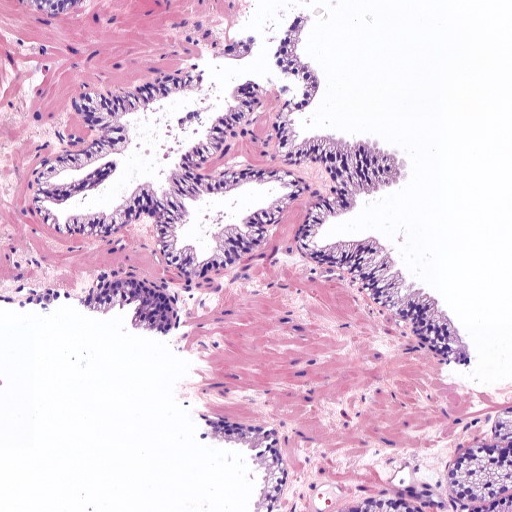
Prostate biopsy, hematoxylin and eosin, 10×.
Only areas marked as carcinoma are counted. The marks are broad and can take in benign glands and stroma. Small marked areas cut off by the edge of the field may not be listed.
Prostatic adenocarcinoma, Gleason pattern 3 in about 10% of the tissue.